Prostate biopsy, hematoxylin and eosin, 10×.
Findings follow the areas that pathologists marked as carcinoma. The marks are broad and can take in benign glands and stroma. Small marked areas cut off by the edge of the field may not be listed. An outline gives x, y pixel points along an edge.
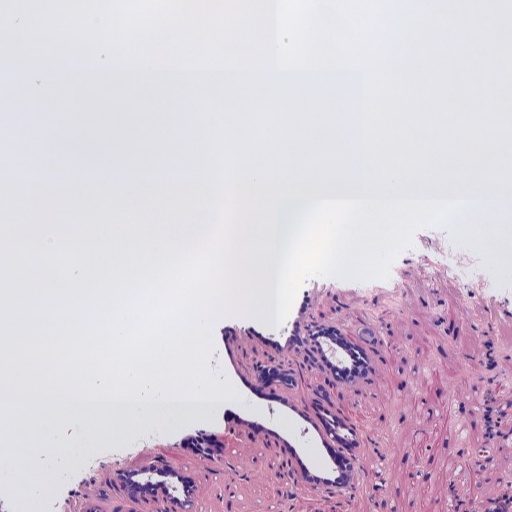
No carcinoma. Benign prostate.